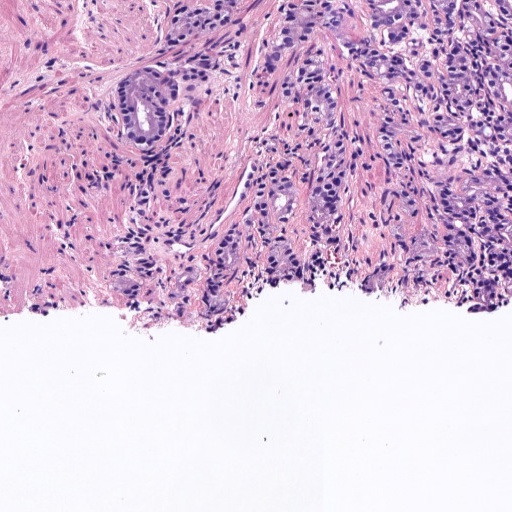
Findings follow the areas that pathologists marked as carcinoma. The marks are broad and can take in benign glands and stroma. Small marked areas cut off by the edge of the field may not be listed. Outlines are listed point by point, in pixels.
Prostate needle biopsy, H&E, 10×.
Adenocarcinoma, Gleason pattern 4 in about 45% of the tissue.
No cribriform glands.
Pattern 4:
161,19 160,41 261,19 254,103 269,103 291,59 285,98 302,113 296,155 215,241 204,303 257,235 264,274 279,278 367,231 436,278 510,262 511,0 207,0